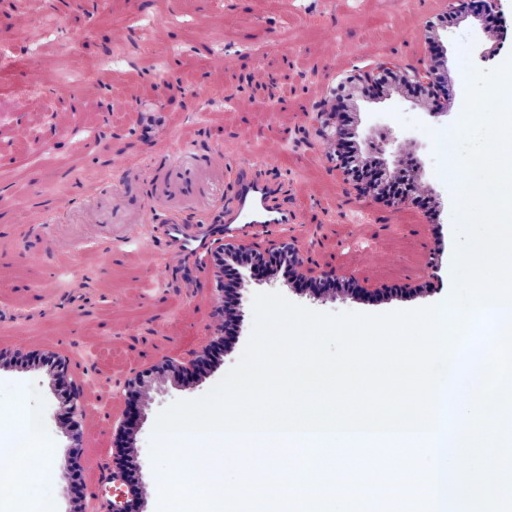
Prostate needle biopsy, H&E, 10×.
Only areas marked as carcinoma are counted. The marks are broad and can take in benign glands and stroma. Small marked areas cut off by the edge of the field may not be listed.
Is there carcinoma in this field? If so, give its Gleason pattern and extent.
No carcinoma. Benign prostate.